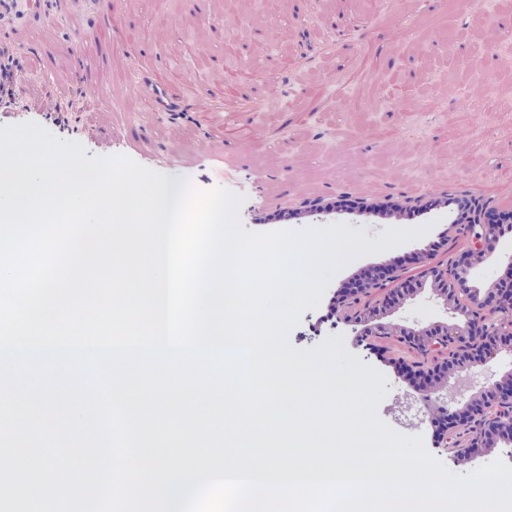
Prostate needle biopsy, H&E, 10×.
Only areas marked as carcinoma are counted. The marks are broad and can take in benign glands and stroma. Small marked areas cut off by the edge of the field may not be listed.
Benign prostatic tissue; no carcinoma.